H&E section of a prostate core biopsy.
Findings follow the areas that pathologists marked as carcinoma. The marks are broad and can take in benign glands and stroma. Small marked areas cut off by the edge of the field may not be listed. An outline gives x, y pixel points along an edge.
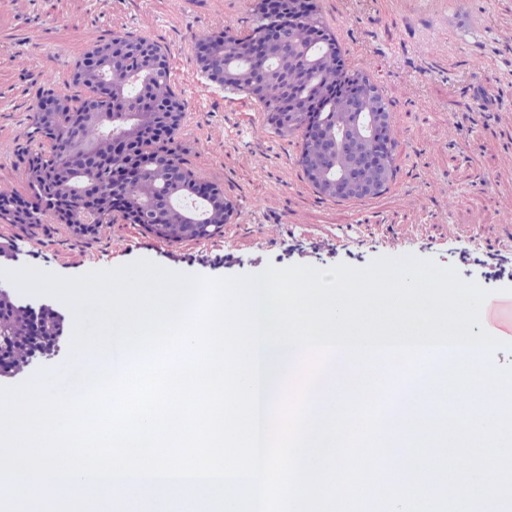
Adenocarcinoma of the prostate, Gleason pattern 4 in about 55% of the tissue.
There is a cribriform component.
Pattern 4:
0,284 0,377 15,379 35,361 46,361 58,348 67,317 46,301 35,304 14,300
482,10 470,0 400,4 373,22 359,57 338,52 328,0 253,0 239,21 193,31 178,46 147,19 104,31 53,86 38,86 6,153 23,180 0,190 0,261 24,259 26,238 51,221 86,241 127,222 173,252 229,239 242,222 238,181 191,132 194,88 244,106 262,139 288,157 307,202 338,217 371,215 404,184 402,117 378,60 382,28 425,15 477,39